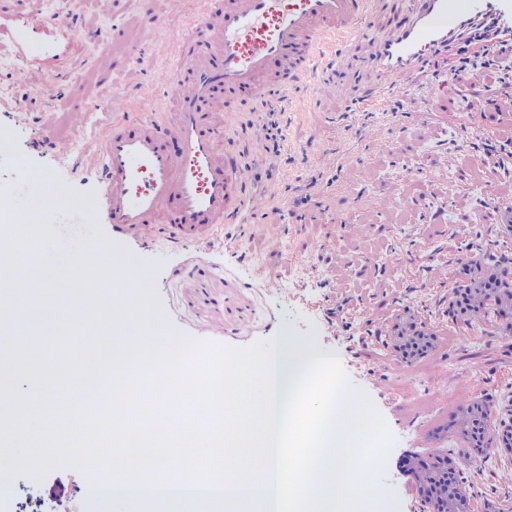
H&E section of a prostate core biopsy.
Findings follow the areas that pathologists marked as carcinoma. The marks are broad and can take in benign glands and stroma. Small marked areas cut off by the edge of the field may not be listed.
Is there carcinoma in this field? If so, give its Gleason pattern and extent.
Yes: prostatic adenocarcinoma, Gleason pattern 4.
Pattern 4 in about 15% of the tissue.
Cribriform pattern: absent.